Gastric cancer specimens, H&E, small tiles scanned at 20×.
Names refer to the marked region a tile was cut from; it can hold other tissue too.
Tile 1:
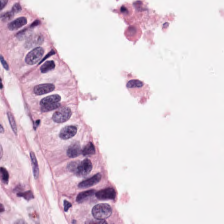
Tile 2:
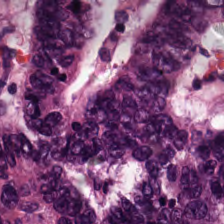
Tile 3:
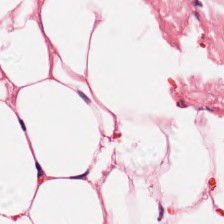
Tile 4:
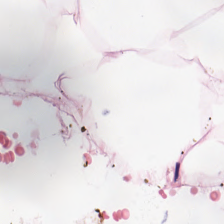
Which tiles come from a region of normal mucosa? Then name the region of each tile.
Tile 1.
Tile 1: normal mucosa.
Tile 2: tumor epithelium.
Tile 3: adipose tissue.
Tile 4: adipose tissue.